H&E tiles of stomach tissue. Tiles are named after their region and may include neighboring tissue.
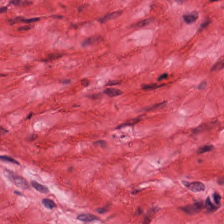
Tissue type: muscle.
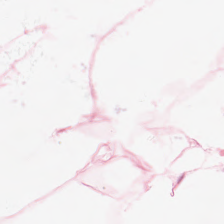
Tissue type: adipose tissue.
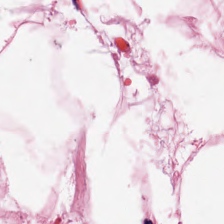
Tissue type: adipose tissue.
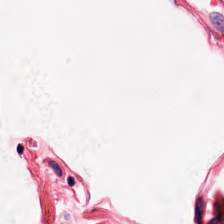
Tissue type: adipose tissue.
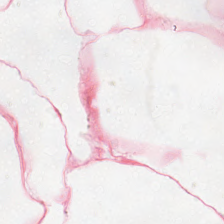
Tissue type: adipose tissue.
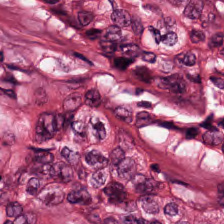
Tissue type: tumor epithelium.